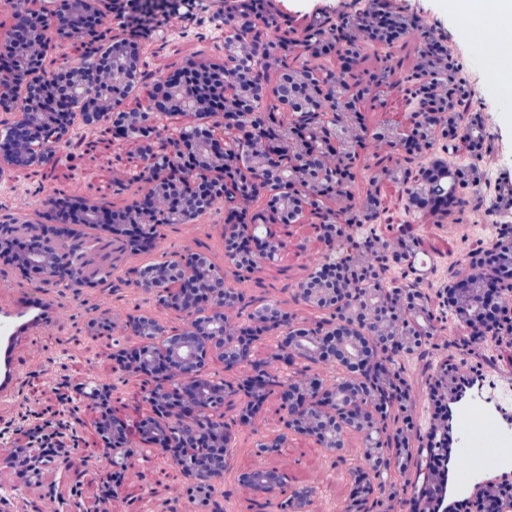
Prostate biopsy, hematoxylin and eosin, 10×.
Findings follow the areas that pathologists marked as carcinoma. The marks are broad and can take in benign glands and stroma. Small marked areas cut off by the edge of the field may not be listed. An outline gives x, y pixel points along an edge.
Adenocarcinoma of the prostate, Gleason pattern 4 in nearly all of the tissue.
Pattern 4:
(0, 0) (12, 505) (511, 511) (511, 468) (449, 496) (455, 406) (511, 432) (511, 301) (426, 35) (344, 90) (178, 0)